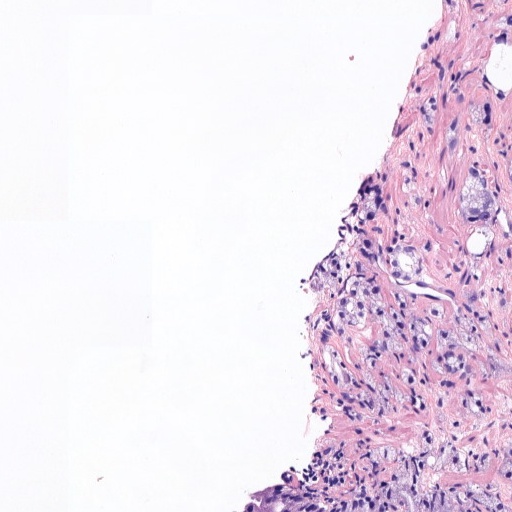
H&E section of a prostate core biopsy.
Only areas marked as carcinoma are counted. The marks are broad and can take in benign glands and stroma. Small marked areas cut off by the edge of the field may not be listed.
Diagnosis: adenocarcinoma of the prostate
Gleason pattern 4: under 5% of the tissue